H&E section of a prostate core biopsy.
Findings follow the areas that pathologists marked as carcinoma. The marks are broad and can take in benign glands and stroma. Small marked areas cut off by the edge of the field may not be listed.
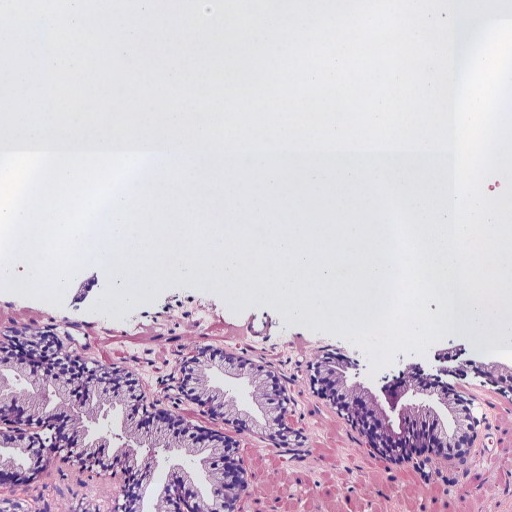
Benign prostatic tissue; no carcinoma.